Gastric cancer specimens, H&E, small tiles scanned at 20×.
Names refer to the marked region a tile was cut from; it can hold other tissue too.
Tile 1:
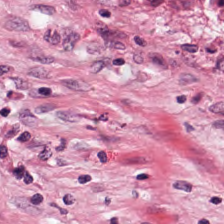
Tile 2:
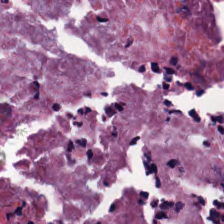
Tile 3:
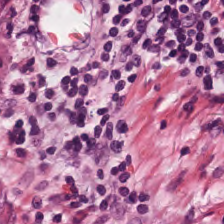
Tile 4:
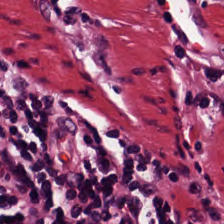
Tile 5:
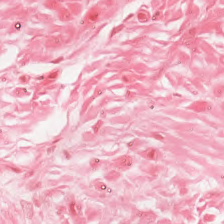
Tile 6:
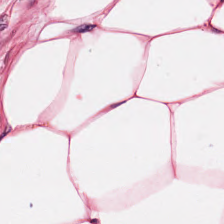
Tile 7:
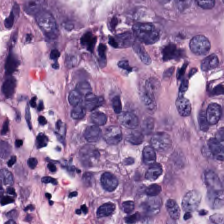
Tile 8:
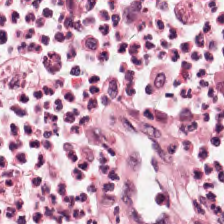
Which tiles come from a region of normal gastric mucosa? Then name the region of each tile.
None of them.
Tile 1: stroma.
Tile 2: debris.
Tile 3: lymphocyte aggregate.
Tile 4: smooth muscle.
Tile 5: smooth muscle.
Tile 6: adipose tissue.
Tile 7: tumor epithelium.
Tile 8: lymphocyte aggregate.